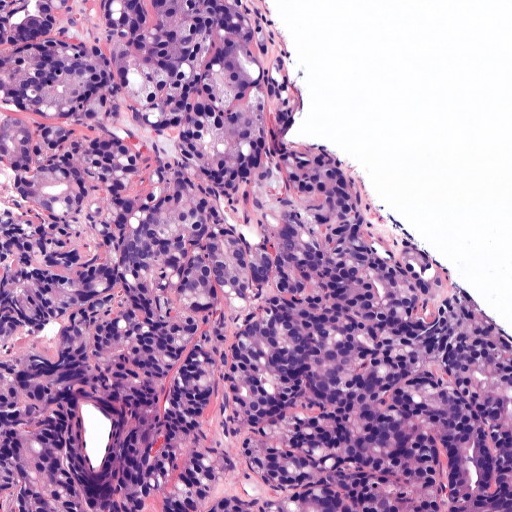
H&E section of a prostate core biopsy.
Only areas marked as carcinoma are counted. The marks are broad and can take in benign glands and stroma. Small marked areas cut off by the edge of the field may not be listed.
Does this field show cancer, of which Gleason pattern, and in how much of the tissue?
Yes: adenocarcinoma of the prostate, Gleason pattern 4.
Pattern 4 in about 70% of the tissue.
Cribriform pattern: absent.